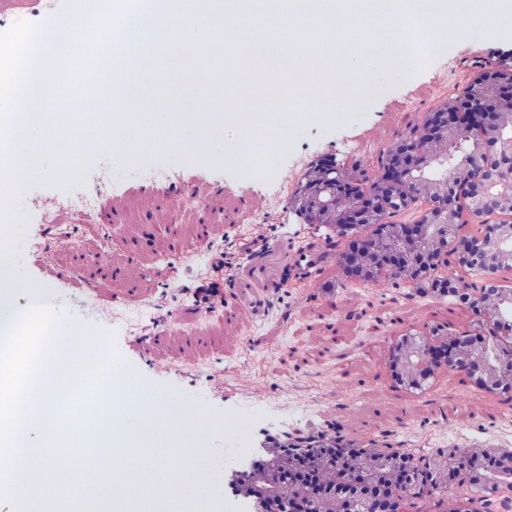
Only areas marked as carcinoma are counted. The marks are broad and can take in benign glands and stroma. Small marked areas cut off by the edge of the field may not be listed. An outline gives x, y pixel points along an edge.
H&E section of a prostate core biopsy.
Diagnosis: adenocarcinoma
Gleason pattern 4: about 45% of the tissue
Cribriform pattern: absent.
Pattern 4:
(243, 476) (267, 511) (511, 511) (511, 472) (452, 449) (291, 443)
(511, 66) (291, 193) (284, 212) (321, 282) (440, 313) (384, 355) (381, 391) (392, 401) (511, 401)